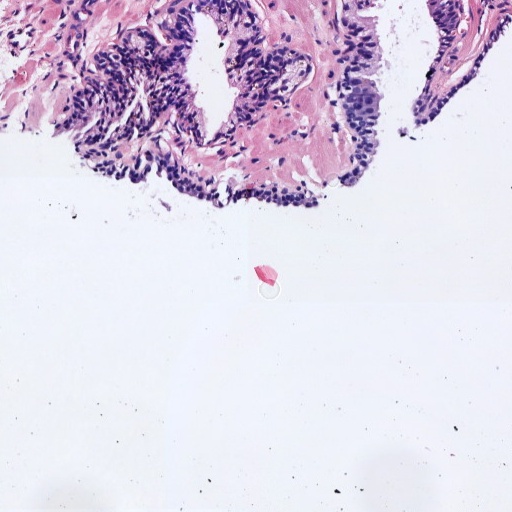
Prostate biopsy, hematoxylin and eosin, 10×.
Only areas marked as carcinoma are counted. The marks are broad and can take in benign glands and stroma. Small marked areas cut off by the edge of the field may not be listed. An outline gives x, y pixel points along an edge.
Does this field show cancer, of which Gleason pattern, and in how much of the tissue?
Benign prostatic tissue; no carcinoma.